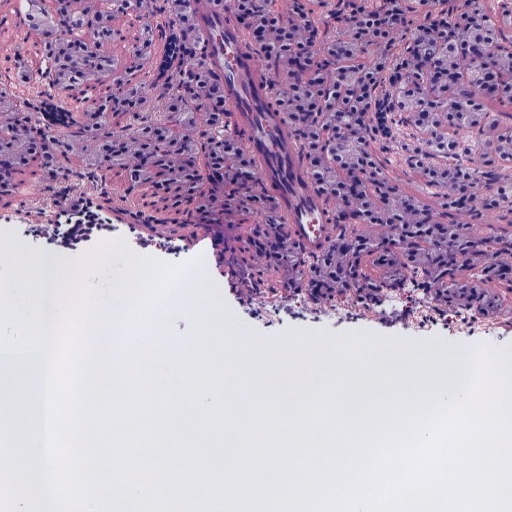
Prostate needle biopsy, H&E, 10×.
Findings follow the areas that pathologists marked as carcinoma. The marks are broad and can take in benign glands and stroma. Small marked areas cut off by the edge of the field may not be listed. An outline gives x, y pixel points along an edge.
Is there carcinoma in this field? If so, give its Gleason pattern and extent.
Yes: prostatic adenocarcinoma, Gleason pattern 5.
Pattern 5 in nearly all of the tissue.
Pattern 5:
0,0 0,216 187,226 300,320 511,321 511,0